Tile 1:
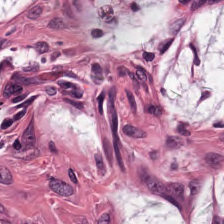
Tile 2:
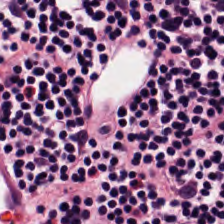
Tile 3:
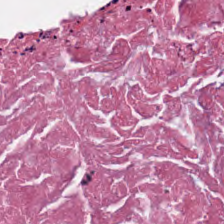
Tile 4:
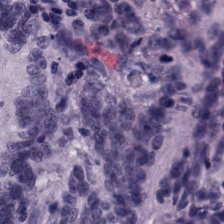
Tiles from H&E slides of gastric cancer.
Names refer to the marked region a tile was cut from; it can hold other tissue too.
Tile 1: tumor epithelium.
Tile 2: lymphocyte aggregate.
Tile 3: debris.
Tile 4: tumor epithelium.